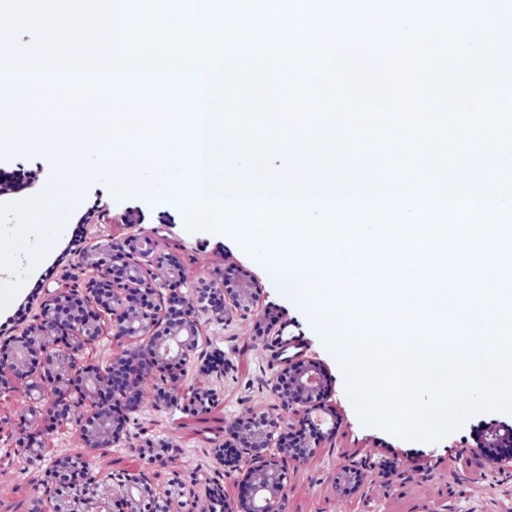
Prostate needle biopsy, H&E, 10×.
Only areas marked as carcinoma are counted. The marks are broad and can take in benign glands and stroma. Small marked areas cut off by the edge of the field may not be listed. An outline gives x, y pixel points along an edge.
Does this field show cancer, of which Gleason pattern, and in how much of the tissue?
Yes: prostatic adenocarcinoma, Gleason patterns 3 and 4.
Pattern 3 in about 65% and pattern 4 in about 5% of the tissue.
Pattern 3:
(107, 233) (4, 338) (19, 460) (87, 437) (232, 511) (274, 511) (345, 423) (328, 360) (240, 258) (153, 227)
Pattern 4:
(44, 467) (53, 511) (150, 511) (158, 498) (153, 483) (132, 467) (116, 468) (93, 479) (82, 456) (71, 452) (54, 456)